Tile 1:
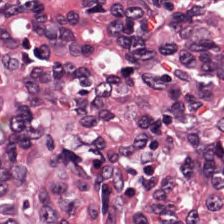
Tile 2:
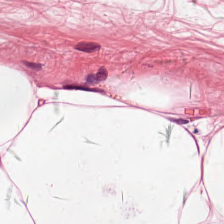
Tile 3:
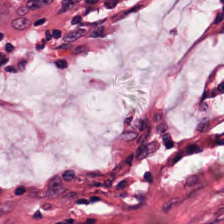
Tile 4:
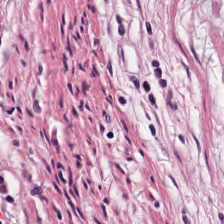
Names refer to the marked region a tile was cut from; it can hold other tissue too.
H&E tiles of stomach tissue.
Tile 1: tumor epithelium.
Tile 2: adipose tissue.
Tile 3: mucus.
Tile 4: stroma.